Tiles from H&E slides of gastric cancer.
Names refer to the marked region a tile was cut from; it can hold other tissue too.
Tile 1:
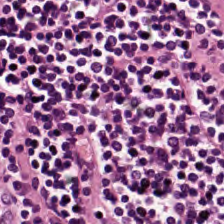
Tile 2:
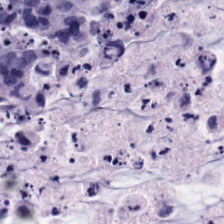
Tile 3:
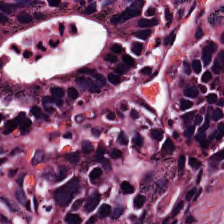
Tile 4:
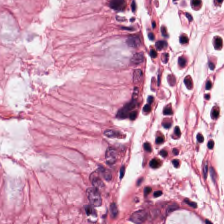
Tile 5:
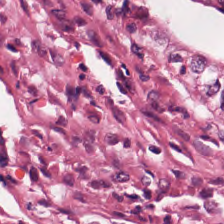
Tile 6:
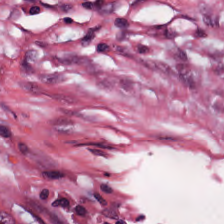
Tile 1: lymphocyte aggregate.
Tile 2: debris.
Tile 3: tumor epithelium.
Tile 4: normal gastric mucosa.
Tile 5: stroma.
Tile 6: stroma.